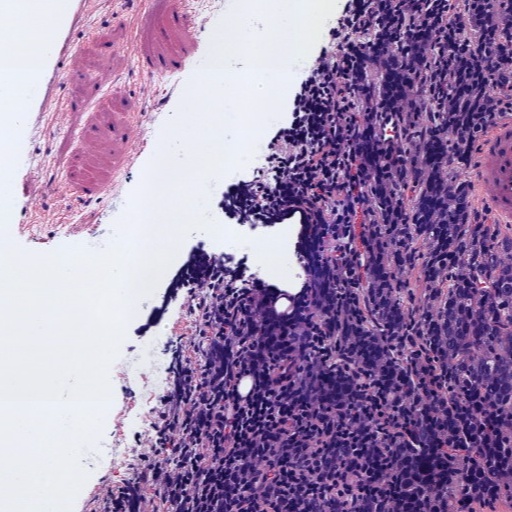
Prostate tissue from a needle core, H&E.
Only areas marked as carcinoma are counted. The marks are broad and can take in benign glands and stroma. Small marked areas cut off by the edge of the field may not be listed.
Diagnosis: adenocarcinoma of the prostate
Gleason pattern 5: about 55% of the tissue